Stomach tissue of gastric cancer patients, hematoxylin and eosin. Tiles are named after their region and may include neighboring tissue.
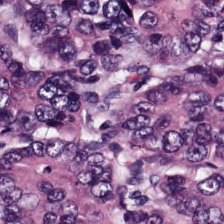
Tissue type: tumor epithelium.
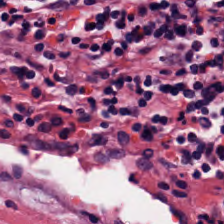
Tissue type: lymphocyte aggregate.
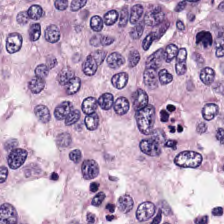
Tissue type: tumor epithelium.
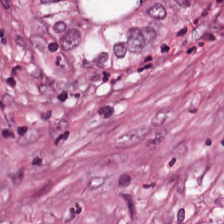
Tissue type: stroma.
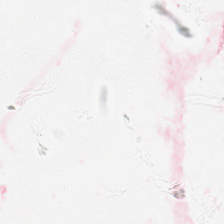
Tissue type: adipose tissue.
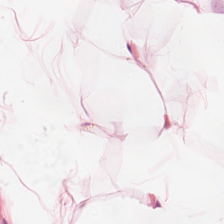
Tissue type: adipose tissue.
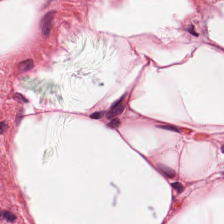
Tissue type: adipose tissue.
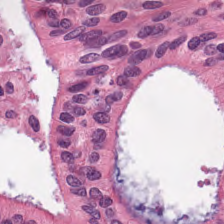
Tissue type: tumor epithelium.